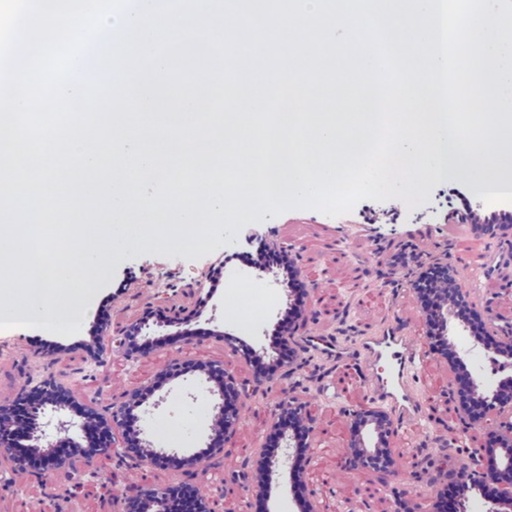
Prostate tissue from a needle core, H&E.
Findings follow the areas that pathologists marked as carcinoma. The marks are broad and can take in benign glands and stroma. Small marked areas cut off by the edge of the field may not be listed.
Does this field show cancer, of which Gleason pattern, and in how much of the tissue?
No carcinoma. Benign prostate.